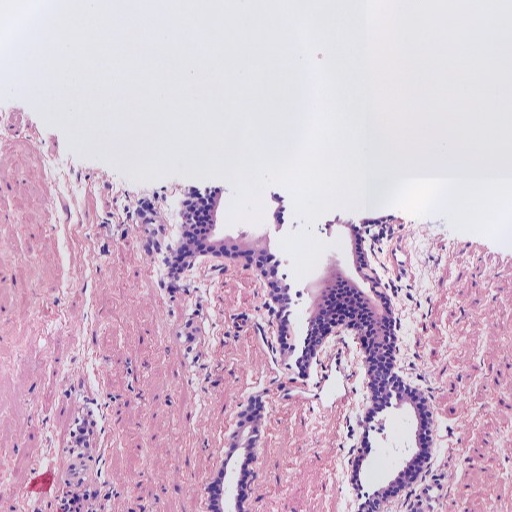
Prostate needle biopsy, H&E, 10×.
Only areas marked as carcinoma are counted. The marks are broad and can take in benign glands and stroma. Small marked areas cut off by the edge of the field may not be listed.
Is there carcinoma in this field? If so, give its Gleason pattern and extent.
No carcinoma. Benign prostate.